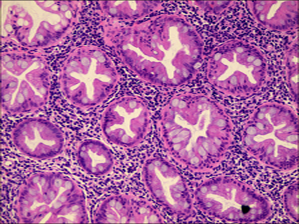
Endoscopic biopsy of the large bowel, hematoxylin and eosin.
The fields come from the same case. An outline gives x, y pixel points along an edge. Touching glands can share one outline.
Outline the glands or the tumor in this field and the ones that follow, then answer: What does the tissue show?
Glands in the picture above:
0,36 21,46 45,44 59,37 68,26 76,0 2,0
0,55 0,107 26,111 45,103 48,98 48,74 44,60 37,56
16,124 12,137 15,147 21,153 31,157 50,158 60,151 63,143 62,133 55,124 39,118
79,188 59,172 28,178 20,185 15,202 18,223 86,223
84,46 77,48 65,60 60,72 60,88 72,102 92,105 105,99 111,92 116,70 99,47
85,140 79,149 80,163 89,173 103,173 111,164 108,148 97,140
94,223 163,223 162,217 152,205 126,194 105,198 98,206
101,0 103,8 112,16 137,17 160,3 160,0
124,96 107,106 102,116 102,126 108,141 131,144 143,137 146,117 144,106 138,99
111,35 122,60 158,85 178,85 191,76 200,59 200,43 182,19 156,18
148,159 145,163 146,181 155,197 170,211 183,218 188,217 191,201 180,173 162,158
175,99 163,121 164,135 175,155 196,167 206,167 226,143 227,118 212,101 202,96
194,2 200,9 219,11 227,5 229,0 194,0
196,189 196,198 202,209 220,218 258,220 267,213 266,198 245,189 241,183 230,178 202,182
211,55 210,74 218,87 231,91 256,90 263,79 264,64 256,50 238,41 231,41
263,105 244,132 245,144 253,151 259,150 261,159 288,168 298,160 298,118 283,108
253,0 254,12 263,23 277,28 286,28 293,23 298,23 298,0
294,183 285,192 285,204 290,214 298,221 298,183
292,46 287,53 286,64 289,68 289,85 292,94 292,98 295,103 298,105 298,43
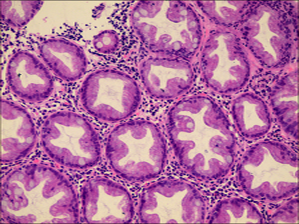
Glands in the picture above:
0,18 11,25 22,26 38,10 41,0 0,0
0,100 0,160 11,161 23,156 33,146 35,132 30,117 22,108
5,179 0,191 0,212 9,223 76,223 76,199 71,186 51,168 41,164 23,166
16,52 11,58 8,67 8,82 14,92 28,100 43,99 51,92 52,81 48,72 31,55 25,52
42,42 39,50 55,74 73,80 84,71 84,55 74,44 56,39
46,120 43,125 43,144 54,159 72,167 96,164 99,156 97,136 85,120 71,112 59,112
82,84 83,104 89,112 101,118 120,119 139,105 137,85 124,73 97,70
83,187 86,223 131,223 131,199 120,184 96,178
105,30 96,36 94,40 94,45 98,51 112,52 117,45 117,35 113,30
143,120 120,125 107,139 107,159 115,171 133,181 158,173 166,155 162,134
139,0 132,21 147,46 172,54 190,54 199,40 193,11 182,0
140,199 139,216 143,223 201,223 203,199 192,186 185,182 163,180 154,183
142,63 144,83 155,96 170,98 183,92 190,85 192,72 185,61 150,58
183,99 169,113 167,131 175,154 195,175 218,178 232,162 231,127 211,100 199,96
197,0 199,7 206,15 219,24 231,24 238,21 243,16 243,9 248,3 248,0
217,32 210,36 201,68 205,80 217,91 223,92 242,86 247,77 247,63 235,36
210,214 210,223 263,223 256,207 238,198 220,201
243,94 234,102 233,116 240,131 244,135 249,137 259,136 263,134 270,125 265,104 256,94
252,147 239,165 239,178 248,194 257,198 278,199 298,191 298,157 289,148 277,141 262,142
263,0 243,22 244,37 263,64 276,67 285,63 289,56 289,30 279,0
298,71 285,76 274,86 271,93 272,105 279,121 296,140 298,140
298,199 293,199 279,207 272,216 271,223 298,223
Serrated adenoma.